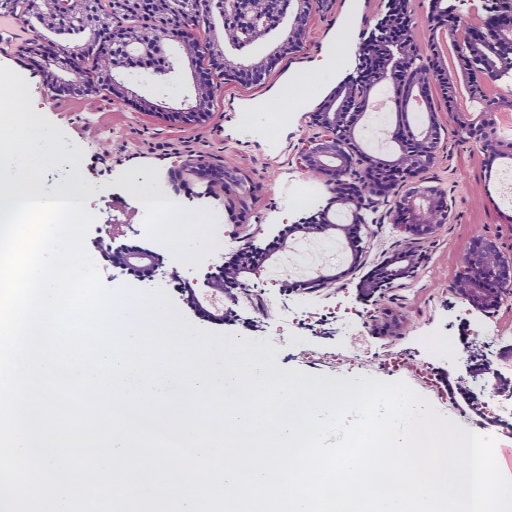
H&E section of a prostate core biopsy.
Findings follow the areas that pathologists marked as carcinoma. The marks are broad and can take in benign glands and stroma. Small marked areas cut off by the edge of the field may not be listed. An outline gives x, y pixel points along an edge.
Diagnosis: prostatic adenocarcinoma
Gleason pattern 3: nearly all of the tissue
Pattern 3:
(0, 0) (0, 61) (87, 146) (94, 180) (155, 161) (176, 198) (220, 207) (226, 249) (202, 275) (233, 305) (326, 355) (405, 370) (493, 414) (511, 408) (501, 14) (479, 0) (360, 0) (351, 68) (267, 150) (232, 133) (239, 103) (320, 63) (349, 0)